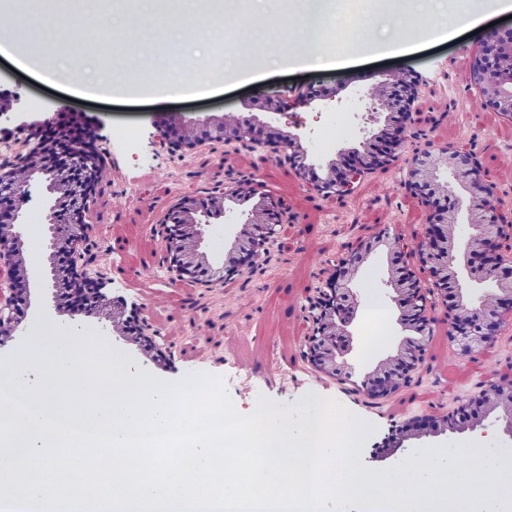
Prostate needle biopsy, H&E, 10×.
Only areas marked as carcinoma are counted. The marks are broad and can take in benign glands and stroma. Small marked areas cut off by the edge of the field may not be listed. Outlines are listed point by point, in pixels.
Benign prostatic tissue; no carcinoma.